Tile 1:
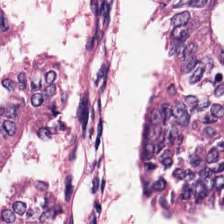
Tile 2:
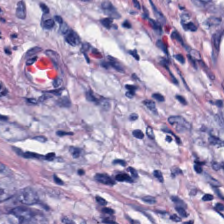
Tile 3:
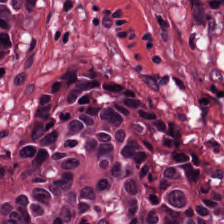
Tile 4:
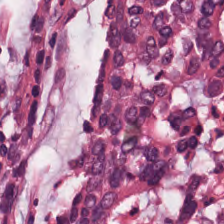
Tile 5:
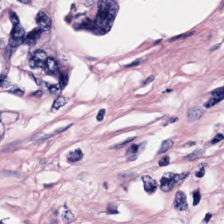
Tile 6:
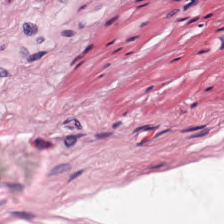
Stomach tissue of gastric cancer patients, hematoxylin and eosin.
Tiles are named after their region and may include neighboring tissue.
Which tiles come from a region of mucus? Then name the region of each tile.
None of them.
Tile 1: tumor epithelium.
Tile 2: stroma.
Tile 3: tumor epithelium.
Tile 4: tumor epithelium.
Tile 5: stroma.
Tile 6: muscle.